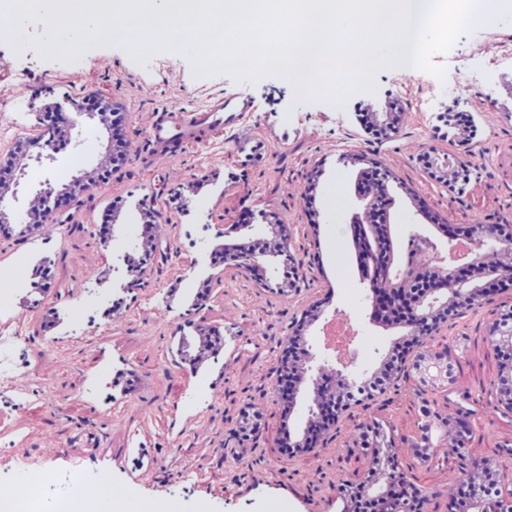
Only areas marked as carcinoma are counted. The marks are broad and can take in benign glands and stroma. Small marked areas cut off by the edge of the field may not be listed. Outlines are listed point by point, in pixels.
Prostate tissue from a needle core, H&E.
Adenocarcinoma of the prostate, Gleason pattern 4 in about 70% of the tissue.
Pattern 4:
510,62 471,78 453,124 416,99 374,99 370,123 348,133 270,124 229,90 54,90 0,70 0,120 33,138 0,209 0,245 14,255 63,222 80,227 76,287 25,354 55,371 106,350 148,299 165,235 186,265 165,341 186,388 221,375 212,320 230,286 255,316 294,308 267,477 310,477 324,429 366,461 329,511 420,511 426,494 446,511 511,511